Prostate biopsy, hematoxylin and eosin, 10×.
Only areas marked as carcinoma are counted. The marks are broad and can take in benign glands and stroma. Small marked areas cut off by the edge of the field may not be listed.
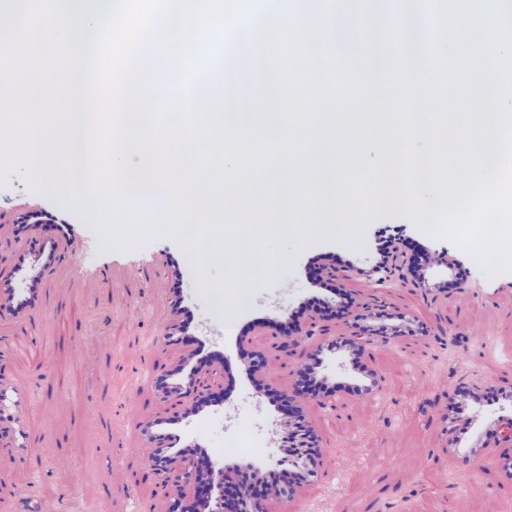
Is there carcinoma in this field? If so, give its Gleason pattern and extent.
Benign prostatic tissue; no carcinoma.